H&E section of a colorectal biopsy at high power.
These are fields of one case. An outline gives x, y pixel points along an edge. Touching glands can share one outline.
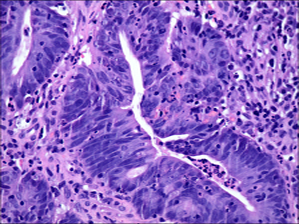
Tumor in the picture above:
(63, 0) (0, 0) (0, 107) (8, 97) (20, 107) (24, 95) (32, 94) (35, 84) (51, 74) (54, 60) (67, 52) (63, 17) (50, 8)
(0, 172) (0, 223) (76, 223) (76, 218) (68, 214) (53, 220) (51, 195) (36, 175) (22, 174) (16, 167)
(110, 0) (97, 34) (99, 70) (79, 66) (58, 113) (79, 161) (92, 176) (107, 173) (109, 186) (130, 196) (145, 218) (286, 223) (284, 182) (271, 155) (181, 110) (184, 101) (220, 97) (233, 59) (207, 22) (180, 17) (171, 39) (173, 68) (158, 51) (169, 16) (159, 1)
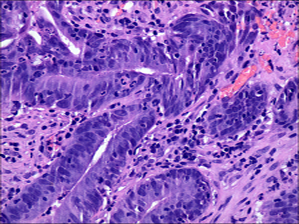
Tumor in the picture above:
(0, 223) (81, 223) (83, 214) (96, 210) (125, 155) (151, 128) (152, 107) (179, 113) (200, 96) (237, 42) (254, 40) (260, 12) (251, 0) (203, 4) (157, 42) (106, 38) (76, 27) (61, 14) (62, 0) (46, 0) (36, 12) (23, 0) (0, 0) (0, 102) (17, 96) (29, 105) (56, 104) (74, 116) (131, 91) (145, 95) (142, 106) (85, 119) (50, 172) (0, 209)
(208, 179) (196, 169) (187, 167) (157, 175) (141, 185) (136, 193) (121, 200) (107, 214) (104, 222) (188, 223) (211, 200)
(267, 85) (244, 86) (231, 97) (224, 97) (211, 110) (209, 133) (217, 134) (222, 140) (232, 138) (246, 123) (263, 115) (268, 98)
(298, 187) (290, 188) (288, 193) (275, 200) (275, 204) (269, 215) (270, 223) (298, 223)
(298, 78) (286, 84) (272, 107) (272, 119) (291, 129) (298, 126)
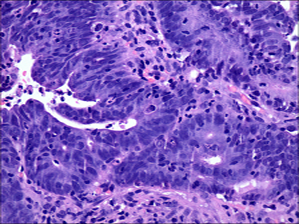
Tumor in the picture above:
(0, 0) (0, 91) (16, 83) (13, 62) (29, 53) (32, 77) (47, 90) (68, 79) (74, 97) (95, 102) (60, 103) (60, 115) (81, 123) (136, 120) (122, 131) (60, 122) (34, 99) (0, 109) (0, 223) (36, 223) (21, 195) (13, 141) (24, 147) (28, 179) (58, 194) (80, 194) (102, 164) (120, 156) (118, 183) (199, 186) (236, 201) (298, 197) (298, 117) (266, 123) (207, 109) (176, 122) (192, 89) (180, 76) (171, 91) (161, 90) (124, 61) (116, 42) (100, 38) (112, 0)
(159, 0) (162, 32) (172, 51) (190, 52) (187, 65) (298, 112) (298, 38) (294, 49) (287, 39) (298, 24) (298, 0) (289, 0) (288, 10) (277, 0)
Diagnosis: colorectal adenocarcinoma.